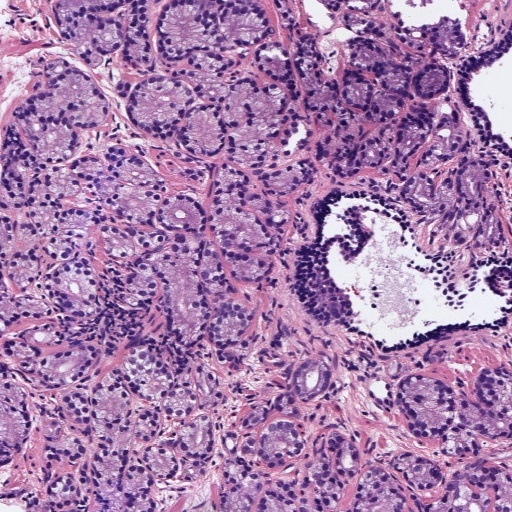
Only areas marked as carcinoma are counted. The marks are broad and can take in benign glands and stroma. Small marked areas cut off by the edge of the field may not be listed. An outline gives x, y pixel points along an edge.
Prostate tissue from a needle core, H&E.
Diagnosis: prostatic adenocarcinoma
Gleason pattern 4: about 45% of the tissue
Pattern 4:
290,43 143,89 67,51 0,102 1,507 171,511 206,480 320,179